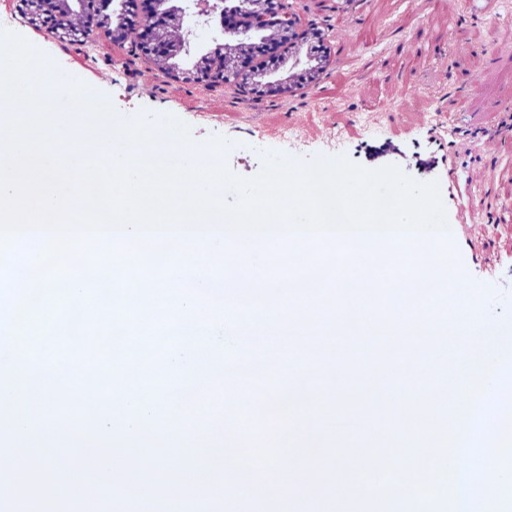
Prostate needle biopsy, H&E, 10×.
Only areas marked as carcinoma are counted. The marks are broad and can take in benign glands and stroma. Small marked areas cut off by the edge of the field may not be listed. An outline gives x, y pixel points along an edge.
Benign prostatic tissue; no carcinoma.